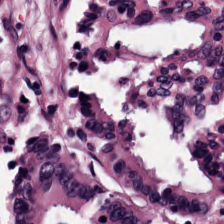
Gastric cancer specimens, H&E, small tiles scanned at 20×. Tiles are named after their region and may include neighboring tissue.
Region of tumor epithelium.
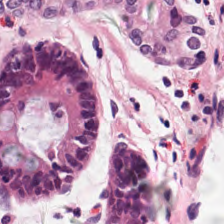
Region of tumor epithelium.
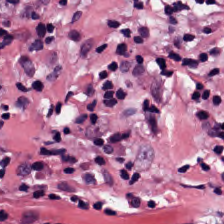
Region of stroma.
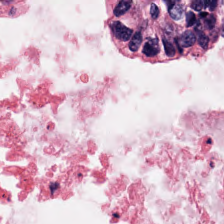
Region of debris.